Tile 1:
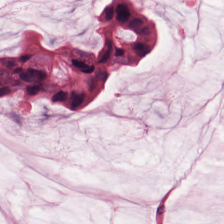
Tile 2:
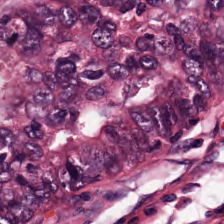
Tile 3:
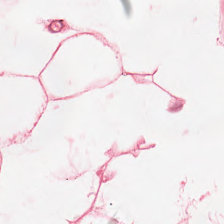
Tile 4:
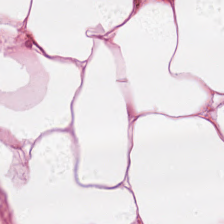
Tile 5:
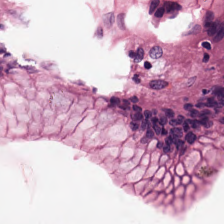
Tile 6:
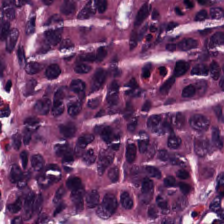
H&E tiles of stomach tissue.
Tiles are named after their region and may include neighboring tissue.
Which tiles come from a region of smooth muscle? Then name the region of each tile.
None of them.
Tile 1: mucin.
Tile 2: tumor epithelium.
Tile 3: adipose tissue.
Tile 4: adipose tissue.
Tile 5: normal gastric mucosa.
Tile 6: tumor epithelium.